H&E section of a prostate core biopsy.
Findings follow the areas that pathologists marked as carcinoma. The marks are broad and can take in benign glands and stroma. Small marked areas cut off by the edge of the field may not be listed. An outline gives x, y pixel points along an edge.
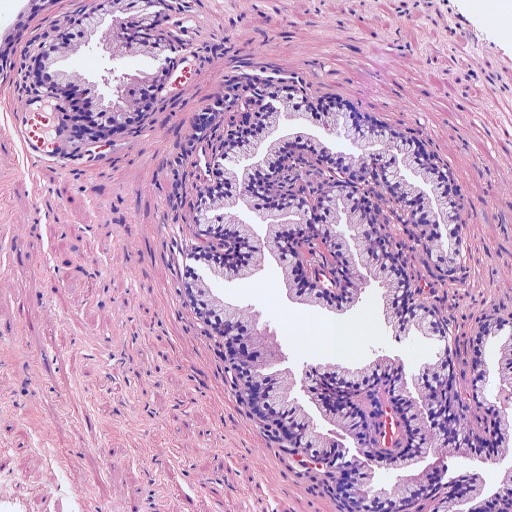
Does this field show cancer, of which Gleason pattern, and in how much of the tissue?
Benign prostatic tissue; no carcinoma.